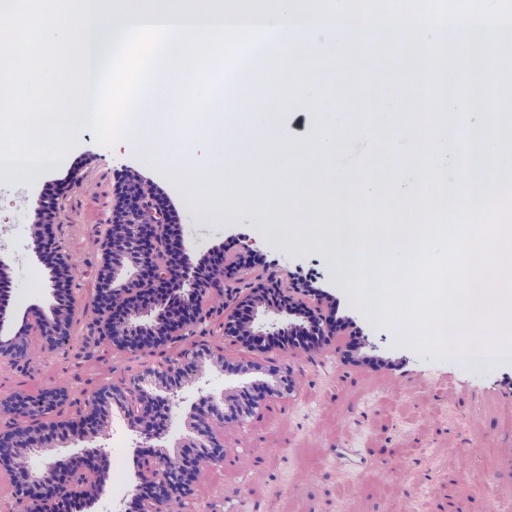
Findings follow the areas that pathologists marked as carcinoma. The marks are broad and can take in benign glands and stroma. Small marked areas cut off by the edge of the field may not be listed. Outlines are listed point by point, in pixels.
Prostate biopsy, hematoxylin and eosin, 10×.
Benign prostatic tissue; no carcinoma.